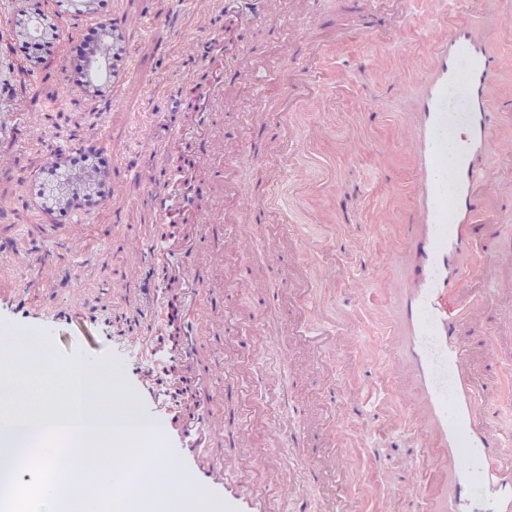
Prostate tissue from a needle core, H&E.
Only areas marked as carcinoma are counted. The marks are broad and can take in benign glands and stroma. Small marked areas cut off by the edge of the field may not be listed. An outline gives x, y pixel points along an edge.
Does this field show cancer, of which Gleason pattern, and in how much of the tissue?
Yes: prostatic adenocarcinoma, Gleason pattern 3.
Pattern 3 in about 5% of the tissue.
Pattern 3:
20,4 10,14 4,32 9,56 23,70 56,67 73,82 61,112 46,120 40,131 38,143 44,158 38,160 25,181 2,184 0,193 16,190 32,181 34,187 26,198 29,212 38,213 47,221 75,226 95,218 110,207 117,170 105,145 91,144 92,129 97,114 108,103 117,79 128,67 132,56 131,41 121,18 110,17 88,29 80,44 68,56 65,68 56,67 61,45 58,32 36,3